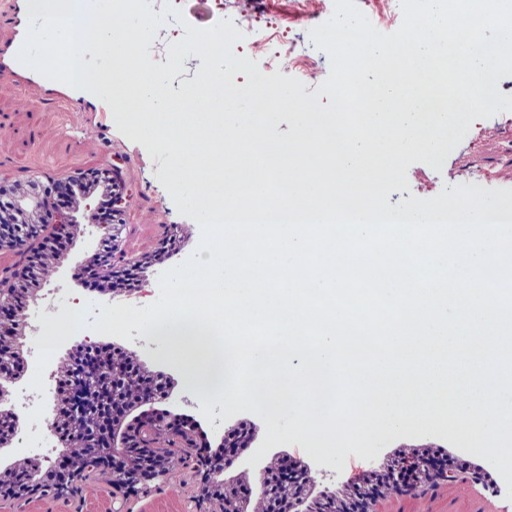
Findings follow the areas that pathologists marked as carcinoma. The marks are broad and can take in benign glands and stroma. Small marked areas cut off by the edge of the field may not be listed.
Prostate tissue from a needle core, H&E.
No carcinoma. Benign prostate.